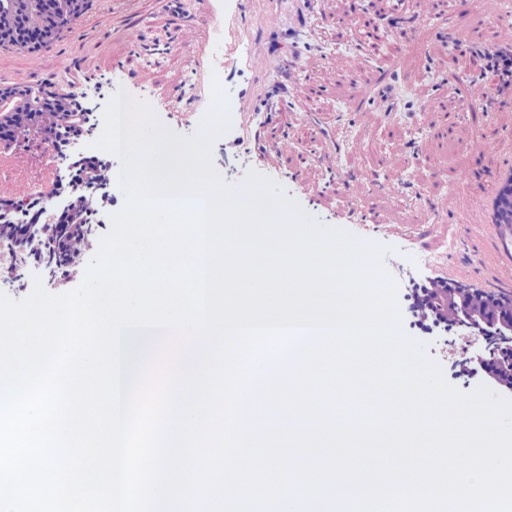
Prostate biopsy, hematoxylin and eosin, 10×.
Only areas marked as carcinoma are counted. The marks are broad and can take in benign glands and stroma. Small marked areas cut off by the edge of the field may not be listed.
Adenocarcinoma of the prostate, Gleason pattern 4 in about 35% of the tissue.
Cribriform pattern: absent.